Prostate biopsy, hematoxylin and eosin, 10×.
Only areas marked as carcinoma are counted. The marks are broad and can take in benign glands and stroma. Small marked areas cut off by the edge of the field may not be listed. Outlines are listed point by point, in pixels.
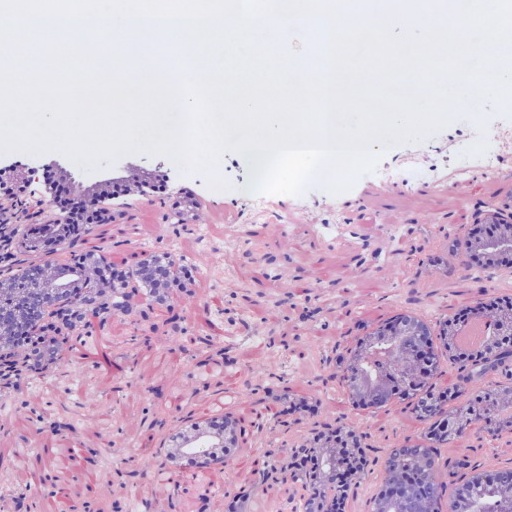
Prostatic adenocarcinoma, Gleason pattern 3 in about 45% of the tissue.
Pattern 3:
(161, 177) (139, 172) (82, 185) (50, 161) (42, 175) (45, 190) (34, 194) (29, 192) (34, 179) (29, 166) (12, 164) (1, 175) (0, 328) (7, 330) (14, 352) (26, 368) (40, 370) (40, 374) (54, 367) (71, 331) (94, 318) (112, 314) (124, 318) (137, 313) (144, 299) (161, 298) (172, 290) (184, 297) (199, 294) (194, 277) (157, 252) (145, 253) (121, 268) (96, 249) (62, 259) (63, 250) (84, 228) (121, 221) (118, 210) (101, 202) (147, 192) (161, 183)
(511, 212) (477, 213) (456, 239) (465, 264) (507, 280) (423, 337) (411, 311) (376, 308) (345, 339) (344, 392) (320, 431) (313, 398) (269, 402) (248, 423) (204, 417) (176, 440) (182, 470) (205, 475) (266, 447) (234, 511) (511, 511)